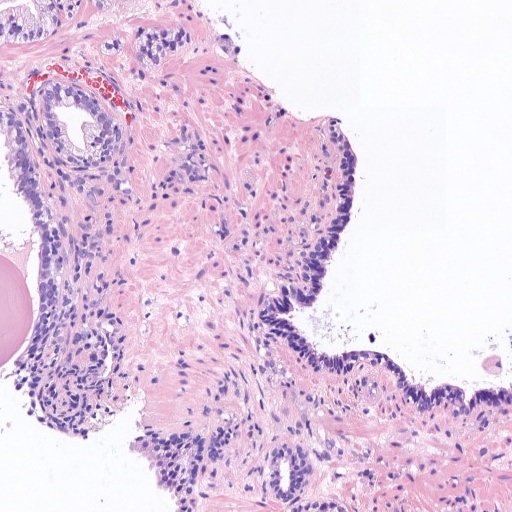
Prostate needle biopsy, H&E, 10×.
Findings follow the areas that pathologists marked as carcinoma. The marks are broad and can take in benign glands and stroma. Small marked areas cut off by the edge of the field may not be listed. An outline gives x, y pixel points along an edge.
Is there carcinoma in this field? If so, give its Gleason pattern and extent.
Yes: prostatic adenocarcinoma, Gleason pattern 3.
Pattern 3 in under 5% of the tissue.
Pattern 3:
0,49 21,49 56,37 105,0 0,0